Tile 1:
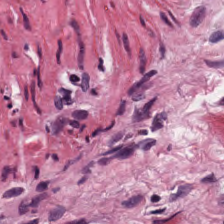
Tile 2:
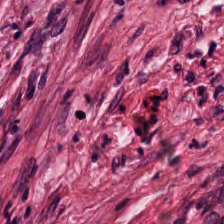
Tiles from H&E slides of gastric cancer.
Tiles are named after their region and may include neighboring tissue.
Tile 1: muscle.
Tile 2: stroma.